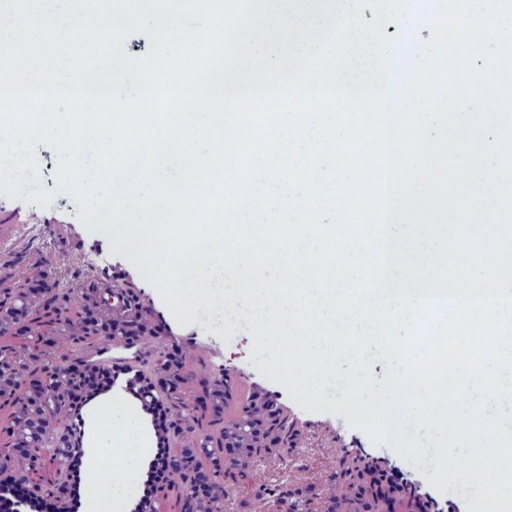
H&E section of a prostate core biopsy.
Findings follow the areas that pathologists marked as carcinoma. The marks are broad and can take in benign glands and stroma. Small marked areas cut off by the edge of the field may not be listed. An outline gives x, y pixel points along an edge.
Adenocarcinoma of the prostate, Gleason pattern 5 in about 50% of the tissue.
Pattern 5:
(28, 344) (0, 363) (0, 472) (33, 471) (48, 462) (65, 404) (54, 366)
(50, 278) (26, 278) (0, 288) (0, 349) (51, 313) (57, 294)
(169, 357) (177, 469) (156, 511) (320, 511) (316, 453) (296, 414) (195, 350)
(333, 461) (330, 511) (441, 511) (388, 459) (367, 446) (347, 448)